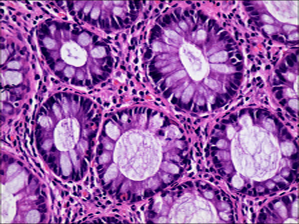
Endoscopic biopsy of the large bowel, hematoxylin and eosin.
Impression: low-grade dysplasia (intraepithelial neoplasia).